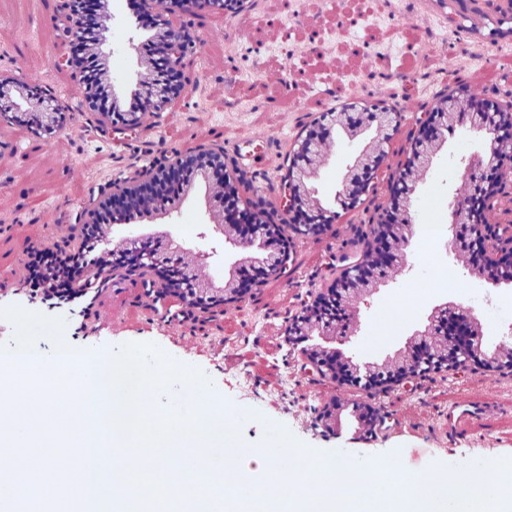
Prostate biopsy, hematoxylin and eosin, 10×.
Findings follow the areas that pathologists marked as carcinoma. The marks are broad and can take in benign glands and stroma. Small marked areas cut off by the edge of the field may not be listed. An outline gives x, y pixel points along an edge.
No carcinoma. Benign prostate.